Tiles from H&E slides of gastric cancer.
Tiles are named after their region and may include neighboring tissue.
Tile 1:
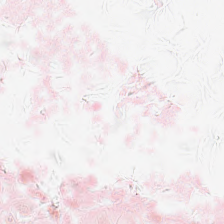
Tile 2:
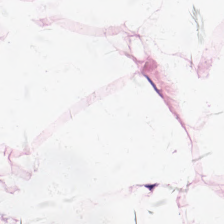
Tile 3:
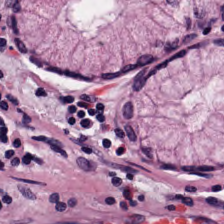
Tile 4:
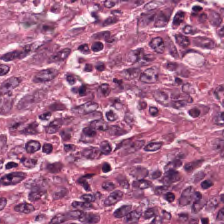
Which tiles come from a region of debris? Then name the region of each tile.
None of them.
Tile 1: mucin.
Tile 2: adipose tissue.
Tile 3: normal gastric mucosa.
Tile 4: tumor epithelium.